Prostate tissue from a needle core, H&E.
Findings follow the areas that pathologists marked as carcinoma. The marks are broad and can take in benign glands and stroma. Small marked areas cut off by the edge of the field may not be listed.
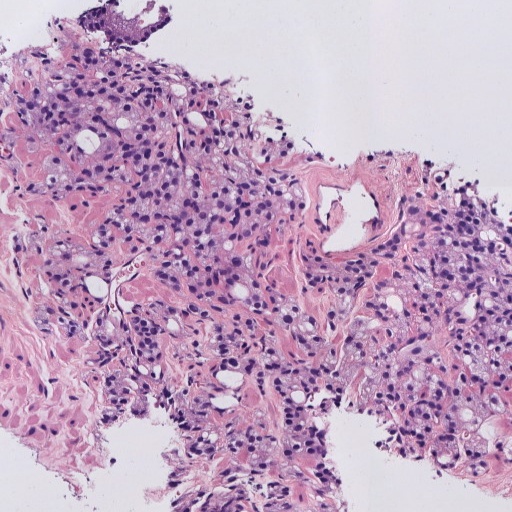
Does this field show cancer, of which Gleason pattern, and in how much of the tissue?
Yes: adenocarcinoma of the prostate, Gleason pattern 4.
Pattern 4 in about 80% of the tissue.